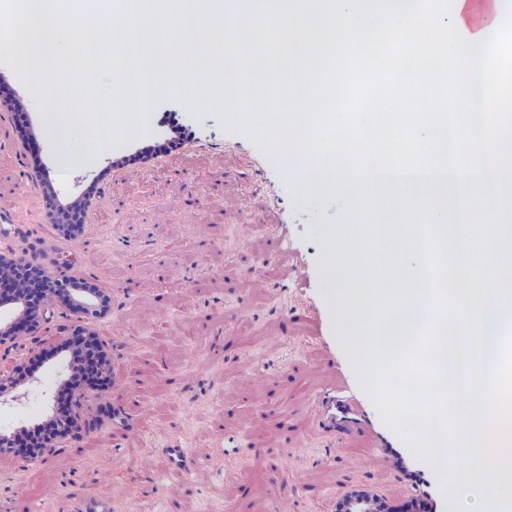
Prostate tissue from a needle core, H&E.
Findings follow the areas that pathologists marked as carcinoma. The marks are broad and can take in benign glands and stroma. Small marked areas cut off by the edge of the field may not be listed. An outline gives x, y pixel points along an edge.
No carcinoma. Benign prostate.